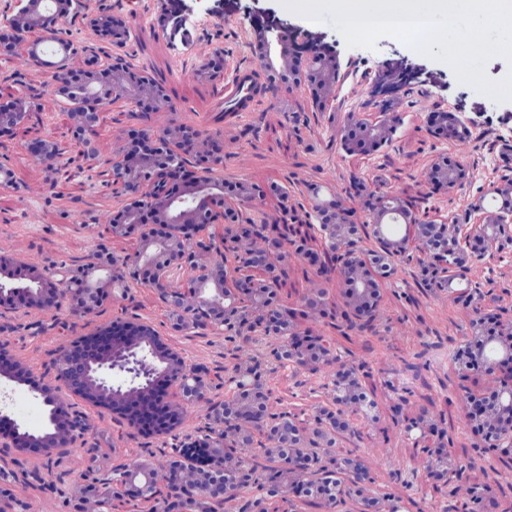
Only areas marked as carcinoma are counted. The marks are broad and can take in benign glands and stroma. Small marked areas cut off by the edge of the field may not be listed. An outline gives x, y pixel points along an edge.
Prostate biopsy, hematoxylin and eosin, 10×.
Diagnosis: adenocarcinoma of the prostate
Gleason pattern 4: nearly all of the tissue
No cribriform glands.
Pattern 4:
0,0 0,511 511,511 511,178 357,54 232,0